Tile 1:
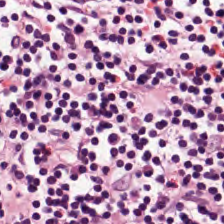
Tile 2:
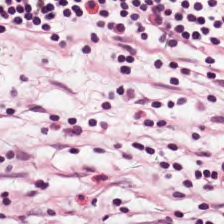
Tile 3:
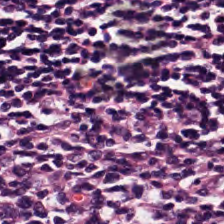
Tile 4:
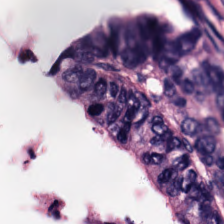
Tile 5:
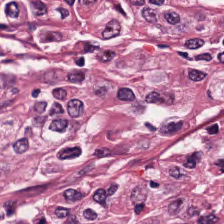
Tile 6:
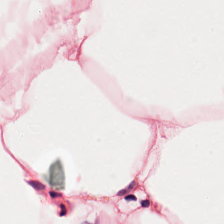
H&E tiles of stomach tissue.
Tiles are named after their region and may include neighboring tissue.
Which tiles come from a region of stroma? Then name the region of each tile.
None of them.
Tile 1: lymphocyte aggregate.
Tile 2: lymphocyte aggregate.
Tile 3: lymphocyte aggregate.
Tile 4: tumor epithelium.
Tile 5: tumor epithelium.
Tile 6: adipose tissue.